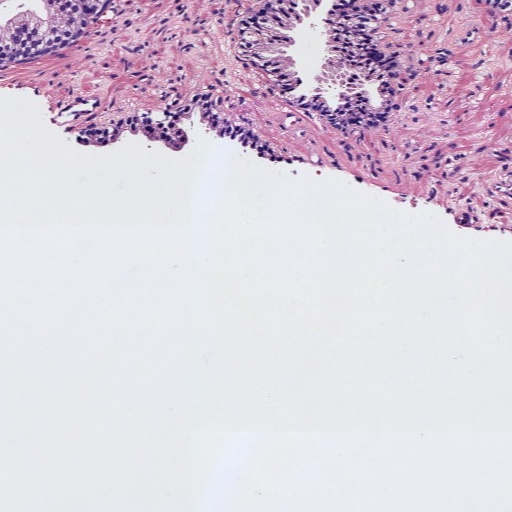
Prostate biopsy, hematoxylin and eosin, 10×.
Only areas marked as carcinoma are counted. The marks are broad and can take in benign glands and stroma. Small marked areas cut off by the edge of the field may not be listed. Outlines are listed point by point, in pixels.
Benign prostatic tissue; no carcinoma.